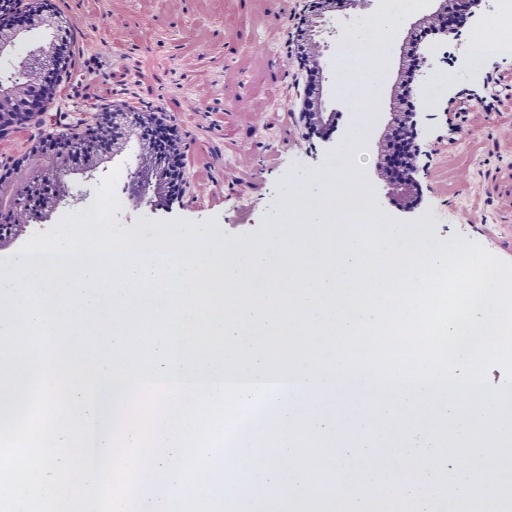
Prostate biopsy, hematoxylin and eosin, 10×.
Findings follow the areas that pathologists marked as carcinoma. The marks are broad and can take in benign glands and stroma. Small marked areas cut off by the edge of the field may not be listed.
No carcinoma. Benign prostate.